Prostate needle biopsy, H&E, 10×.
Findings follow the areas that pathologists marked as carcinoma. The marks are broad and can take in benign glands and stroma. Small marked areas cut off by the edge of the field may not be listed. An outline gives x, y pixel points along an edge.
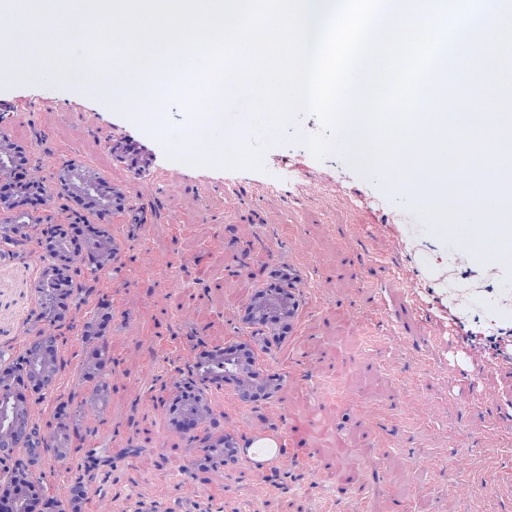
Diagnosis: adenocarcinoma
Gleason pattern 3: about 30% of the tissue
Pattern 3:
0,102 0,208 7,217 0,226 0,264 34,263 42,277 27,326 0,345 0,465 5,477 0,511 92,511 90,493 99,473 114,461 147,450 123,445 104,453 92,438 108,418 114,381 104,373 114,302 101,296 91,303 86,324 73,333 68,320 77,288 114,268 126,254 98,223 122,220 124,191 145,180 155,160 137,138 117,135 110,148 109,183 75,157 61,155 55,213 47,217 42,183 28,177 21,153 4,137 5,120 13,111
296,269 277,266 260,286 247,294 236,310 239,330 224,344 210,344 209,336 195,321 188,321 188,354 177,361 174,372 176,389 164,409 160,424 168,431 182,431 191,436 196,453 180,460 188,489 171,507 162,511 197,511 198,501 207,485 221,470 236,463 234,444 237,435 222,428 204,429 209,410 206,388 222,383 226,390 239,398 262,403 274,402 287,390 273,374 261,367 252,367 251,357 257,353 275,352 289,328 291,292 303,285